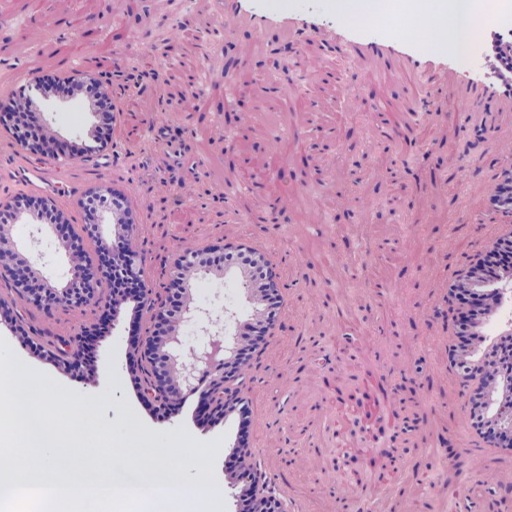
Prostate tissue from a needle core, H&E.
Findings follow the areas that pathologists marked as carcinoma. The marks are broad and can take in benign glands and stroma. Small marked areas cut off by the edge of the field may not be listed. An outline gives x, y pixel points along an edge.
No carcinoma. Benign prostate.